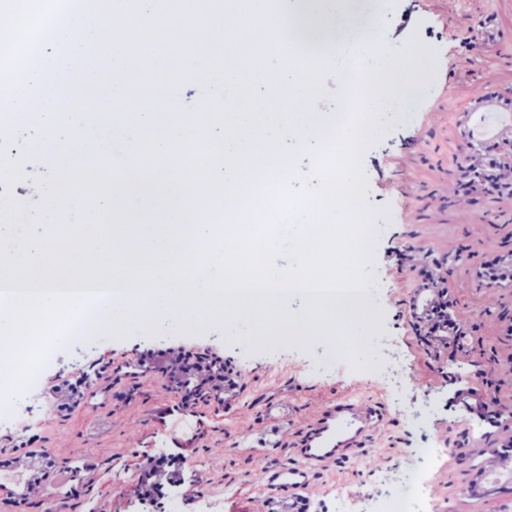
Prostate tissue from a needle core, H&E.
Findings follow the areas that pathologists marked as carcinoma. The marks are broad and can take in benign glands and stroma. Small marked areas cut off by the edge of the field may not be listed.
Adenocarcinoma, Gleason pattern 4 in about 25%, pattern 5 in about 5% and pattern 3 in under 5% of the tissue.